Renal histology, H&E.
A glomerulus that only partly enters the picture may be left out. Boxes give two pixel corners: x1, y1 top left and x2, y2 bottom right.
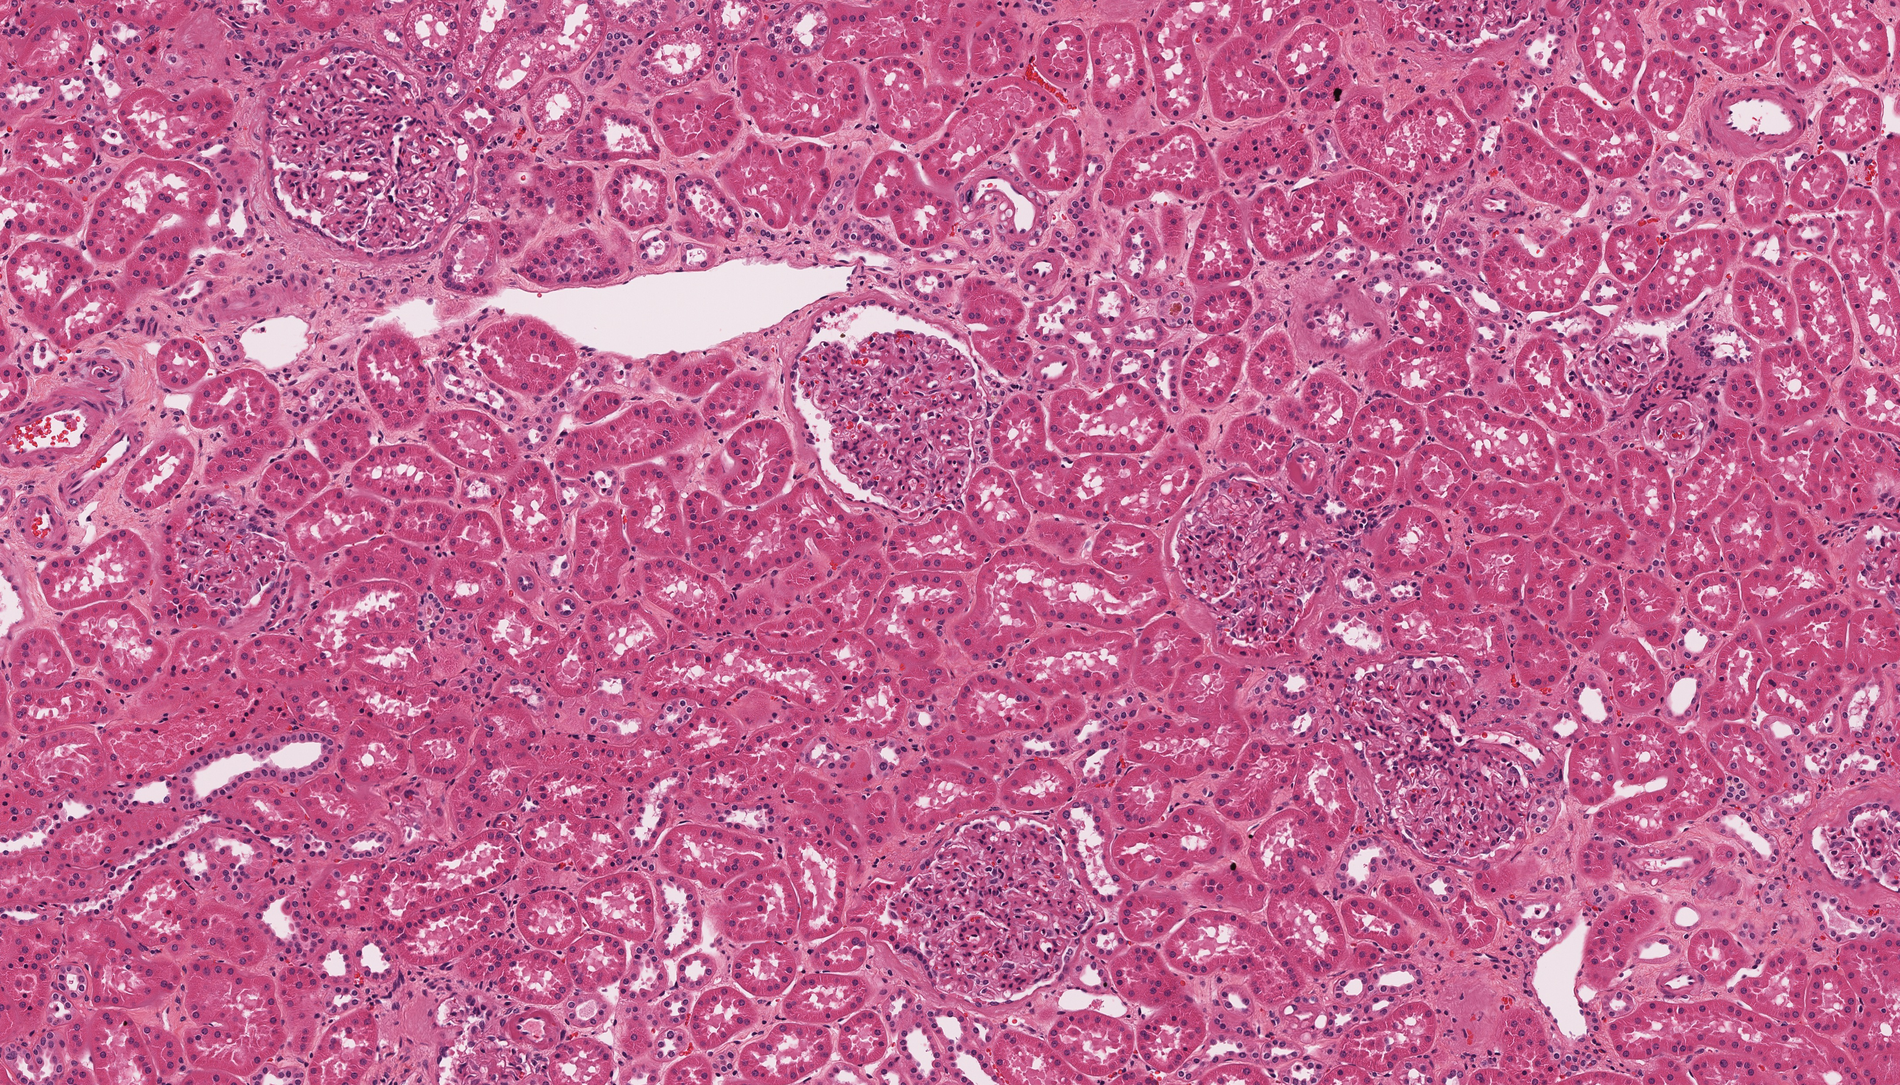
8 glomeruli, none sclerotic.
Non-sclerosed:
- x1=173 y1=500 x2=290 y2=616
- x1=256 y1=42 x2=482 y2=262
- x1=791 y1=296 x2=999 y2=524
- x1=869 y1=806 x2=1093 y2=1005
- x1=1164 y1=473 x2=1345 y2=656
- x1=1346 y1=655 x2=1464 y2=746
- x1=1371 y1=727 x2=1544 y2=868
- x1=1382 y1=0 x2=1558 y2=44 (cut by the edge)